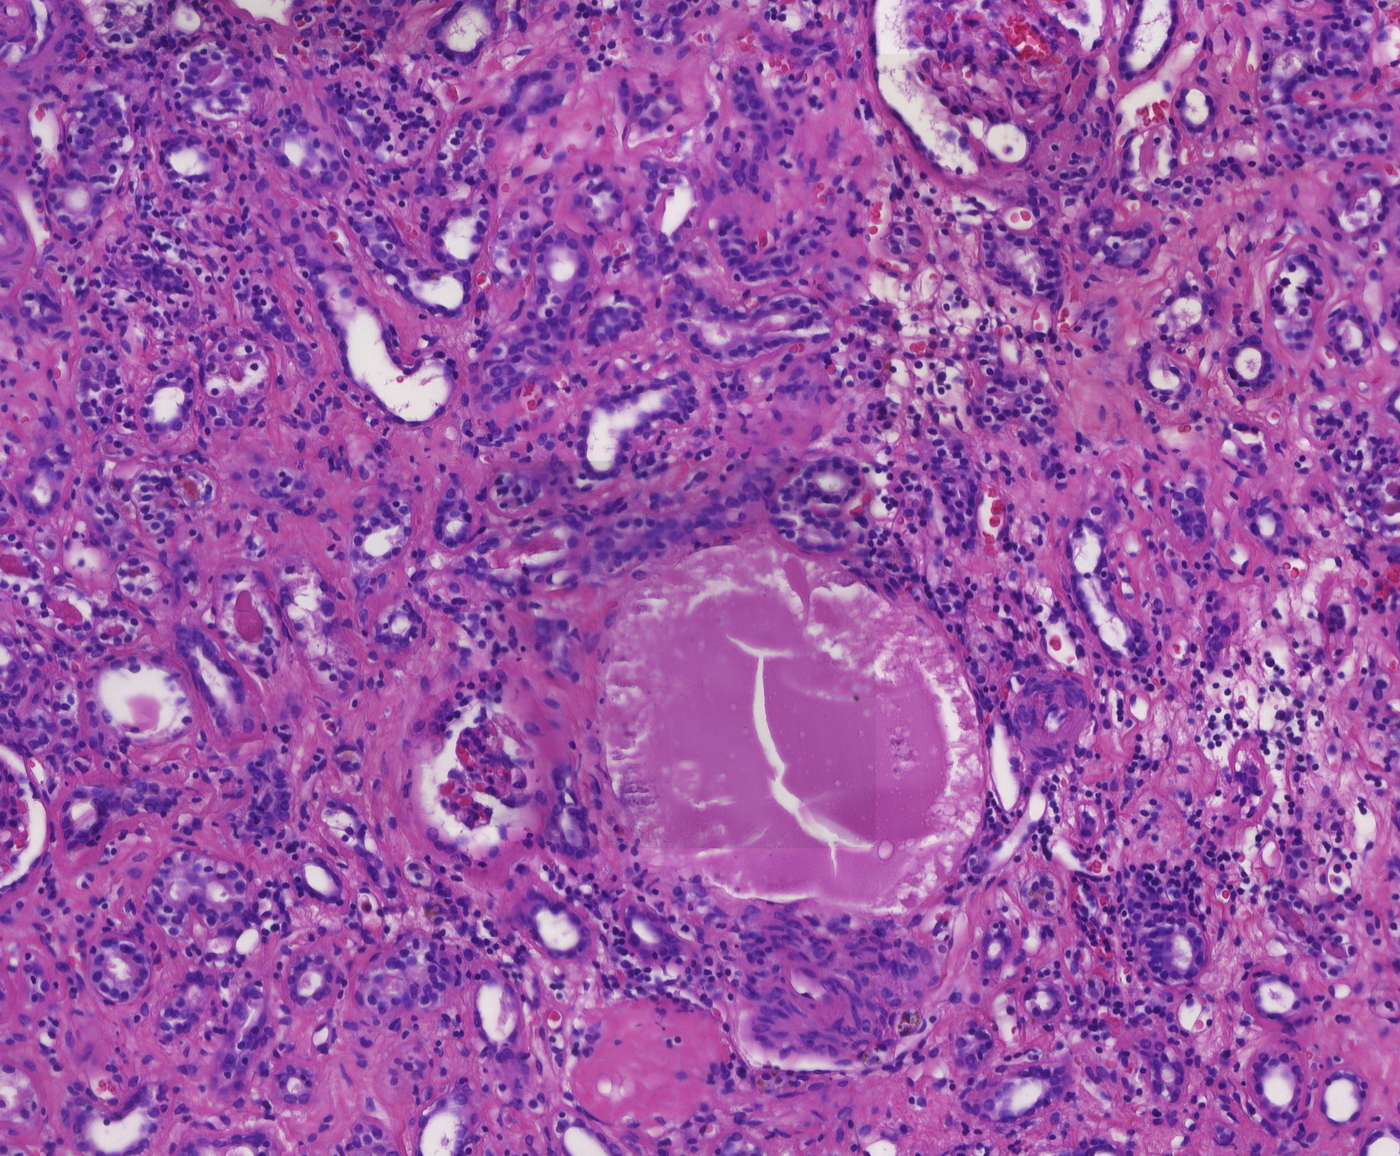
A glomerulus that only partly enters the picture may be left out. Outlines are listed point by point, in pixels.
Kidney tissue section.
No whole glomerulus in this field.